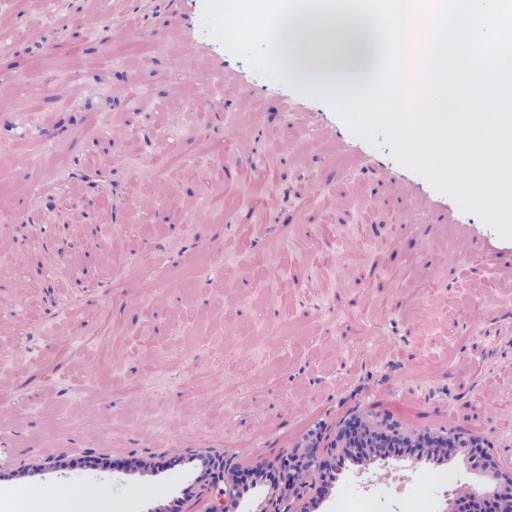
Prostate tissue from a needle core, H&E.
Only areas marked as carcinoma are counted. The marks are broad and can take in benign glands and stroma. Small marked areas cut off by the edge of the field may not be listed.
Benign prostatic tissue; no carcinoma.